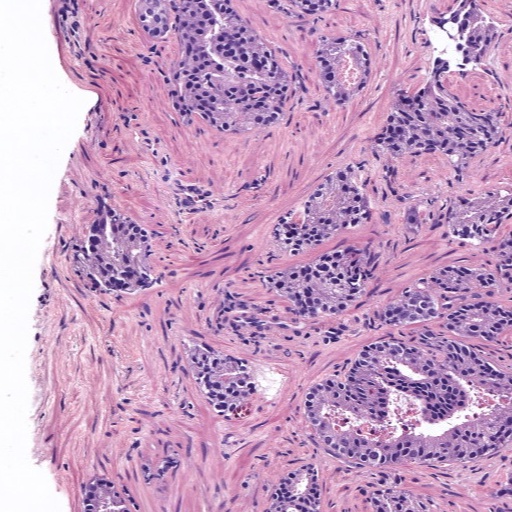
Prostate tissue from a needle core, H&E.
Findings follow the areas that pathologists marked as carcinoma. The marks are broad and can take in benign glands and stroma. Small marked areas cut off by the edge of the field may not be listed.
Adenocarcinoma of the prostate, Gleason pattern 4 in about 25% of the tissue.
Cribriform pattern: absent.